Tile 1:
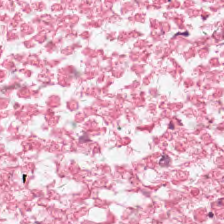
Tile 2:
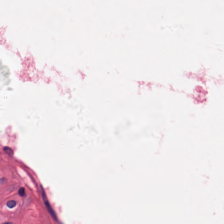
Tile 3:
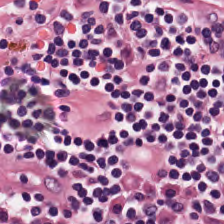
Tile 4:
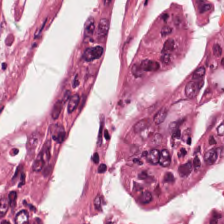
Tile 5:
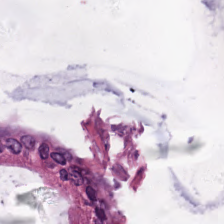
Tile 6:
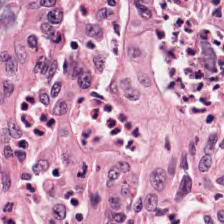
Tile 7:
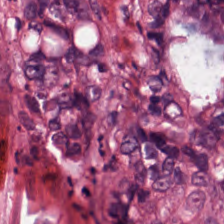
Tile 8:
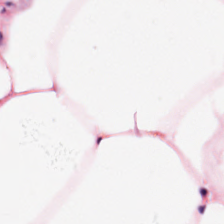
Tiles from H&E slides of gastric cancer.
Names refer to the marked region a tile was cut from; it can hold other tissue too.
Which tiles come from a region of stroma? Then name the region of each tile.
None of them.
Tile 1: debris.
Tile 2: mucin.
Tile 3: lymphocyte aggregate.
Tile 4: tumor epithelium.
Tile 5: mucin.
Tile 6: tumor epithelium.
Tile 7: tumor epithelium.
Tile 8: adipose tissue.